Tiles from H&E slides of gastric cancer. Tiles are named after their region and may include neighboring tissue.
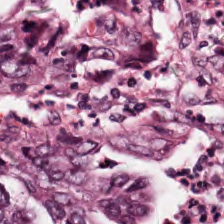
Tumor epithelium.
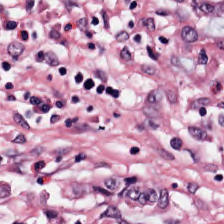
Stroma.
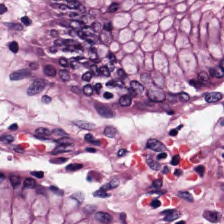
Normal gastric mucosa.
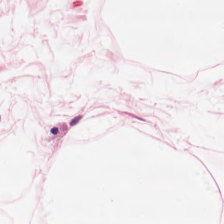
Adipose tissue.